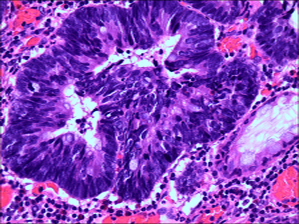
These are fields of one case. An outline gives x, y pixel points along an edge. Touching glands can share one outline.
Colorectal biopsy, H&E, 400×.
Tumor in the picture above:
259,81 177,0 78,8 18,69 0,163 76,199 107,190 139,203 180,154 234,128
187,0 222,23 232,23 240,5 240,0
264,0 251,16 251,20 257,21 260,31 256,36 258,43 263,46 266,54 277,62 283,58 287,60 298,58 298,29 293,28 282,17 285,11 277,0
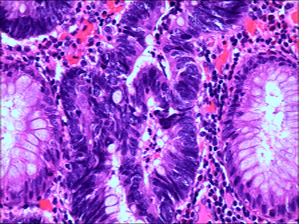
Tumor in the picture above:
0,31 18,40 46,34 63,21 61,12 70,7 69,0 0,0
0,62 0,206 37,202 49,192 59,170 59,141 47,80 24,61
47,218 39,213 29,212 25,216 20,215 14,218 8,217 3,219 3,223 49,223
250,0 134,0 96,65 62,75 60,97 76,153 66,174 75,223 114,221 103,194 111,143 122,152 119,180 135,217 172,223 198,166 192,107 202,70 188,55 189,40 218,29 214,19 231,26
258,56 235,76 232,97 223,106 227,176 261,215 296,218 298,65
The findings are those of colorectal adenocarcinoma.